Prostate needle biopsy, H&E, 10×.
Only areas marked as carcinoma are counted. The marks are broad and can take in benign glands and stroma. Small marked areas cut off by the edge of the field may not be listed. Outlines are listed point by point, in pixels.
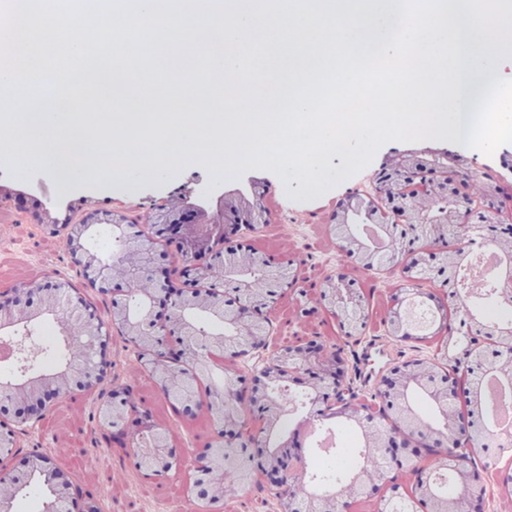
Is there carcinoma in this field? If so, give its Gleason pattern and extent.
Yes: adenocarcinoma of the prostate, Gleason pattern 3.
Pattern 3 in nearly all of the tissue.
Pattern 3:
511,156 380,160 320,209 317,271 243,245 275,222 264,186 206,222 80,218 68,279 0,289 0,511 31,485 37,511 511,511 511,318 474,312 511,309